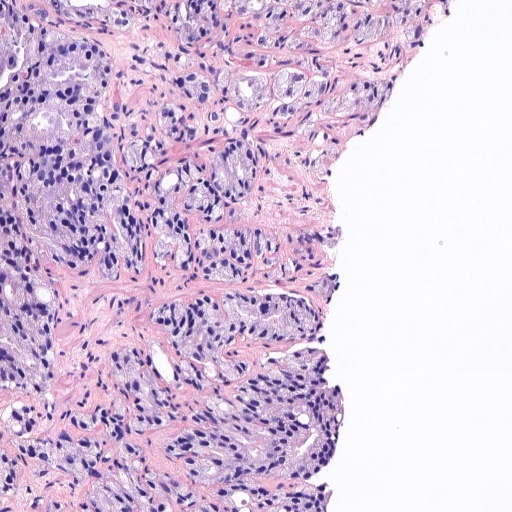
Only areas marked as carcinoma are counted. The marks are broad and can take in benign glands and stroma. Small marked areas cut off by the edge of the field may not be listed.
H&E section of a prostate core biopsy.
Adenocarcinoma of the prostate, Gleason pattern 4 in under 5% of the tissue.